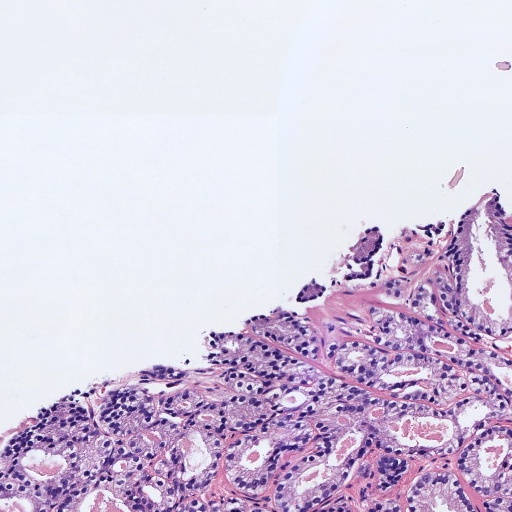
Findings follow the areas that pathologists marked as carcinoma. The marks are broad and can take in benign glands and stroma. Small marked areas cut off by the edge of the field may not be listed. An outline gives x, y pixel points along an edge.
Prostate needle biopsy, H&E, 10×.
Diagnosis: prostatic adenocarcinoma
Gleason pattern 3: nearly all of the tissue
Pattern 3:
(511, 206) (494, 185) (379, 232) (199, 356) (6, 436) (0, 511) (511, 511)